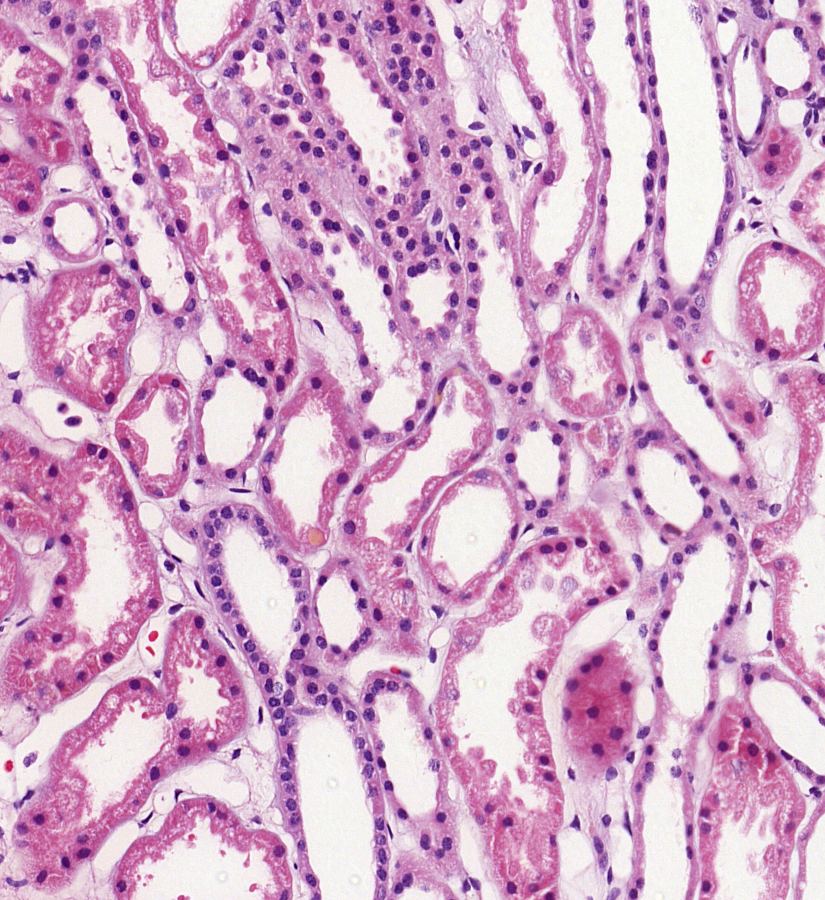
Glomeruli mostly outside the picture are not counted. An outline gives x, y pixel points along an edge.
Kidney tissue section.
This field holds no glomerulus.